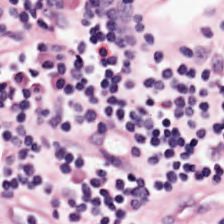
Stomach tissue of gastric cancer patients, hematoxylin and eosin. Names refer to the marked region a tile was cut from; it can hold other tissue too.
Tissue class: lymphocyte aggregate.